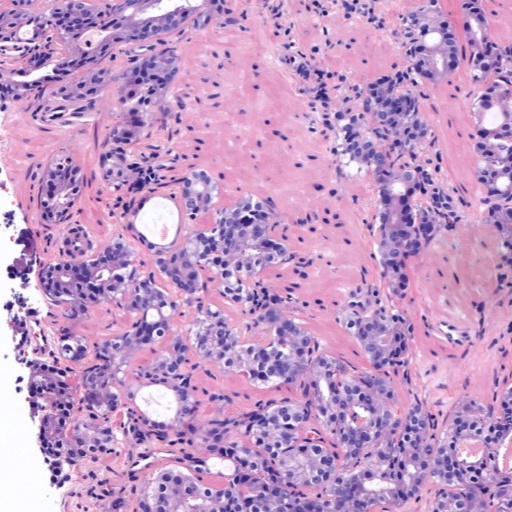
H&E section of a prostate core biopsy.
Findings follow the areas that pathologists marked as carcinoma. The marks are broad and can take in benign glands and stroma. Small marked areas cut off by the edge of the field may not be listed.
Prostatic adenocarcinoma, Gleason pattern 4 in nearly all of the tissue.